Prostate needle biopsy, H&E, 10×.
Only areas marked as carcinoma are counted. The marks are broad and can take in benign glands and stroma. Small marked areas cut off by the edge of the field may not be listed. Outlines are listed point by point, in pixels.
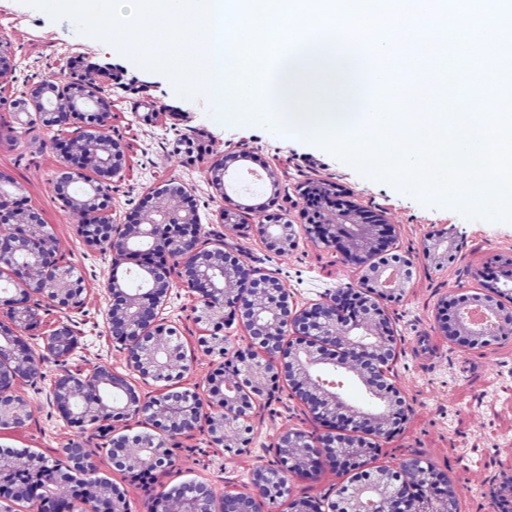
Adenocarcinoma, Gleason pattern 3 in about 55% and pattern 4 in about 15% of the tissue.
Pattern 3:
511,280 457,233 397,232 360,193 295,160 231,149 178,309 140,340 149,416 101,440 63,422 52,434 35,356 0,321 0,511 321,511 299,488 377,463 401,431 401,392 381,375 399,351 395,323 456,356 511,343
12,97 8,122 21,131 46,134 48,147 62,161 49,186 56,205 71,216 93,216 114,207 116,187 129,168 107,104 91,89 58,77 44,79 30,93
Pattern 4:
0,178 0,304 48,354 72,359 83,346 90,287 64,251 49,215 21,184
132,387 119,375 98,366 85,383 76,376 63,375 55,394 64,419 73,426 122,423 139,415 139,403
184,187 165,186 150,193 122,225 111,271 115,292 105,316 108,337 121,351 137,349 171,303 173,284 162,272 174,260 197,252 204,234 200,236 197,210
449,485 431,466 405,462 370,467 334,492 328,511 457,511